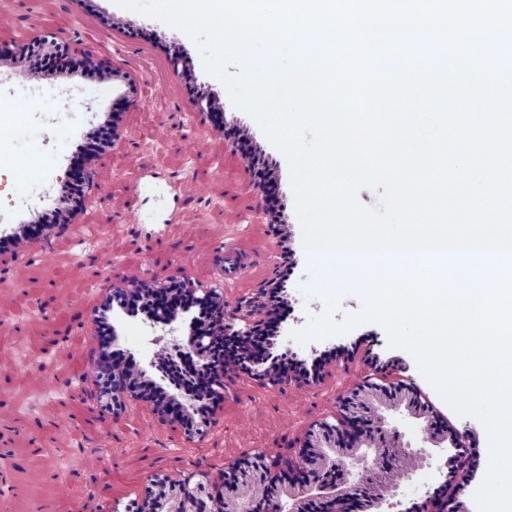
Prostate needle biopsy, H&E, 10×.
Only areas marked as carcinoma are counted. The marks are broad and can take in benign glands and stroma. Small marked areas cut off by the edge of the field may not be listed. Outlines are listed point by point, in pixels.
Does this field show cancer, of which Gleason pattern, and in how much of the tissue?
No carcinoma. Benign prostate.